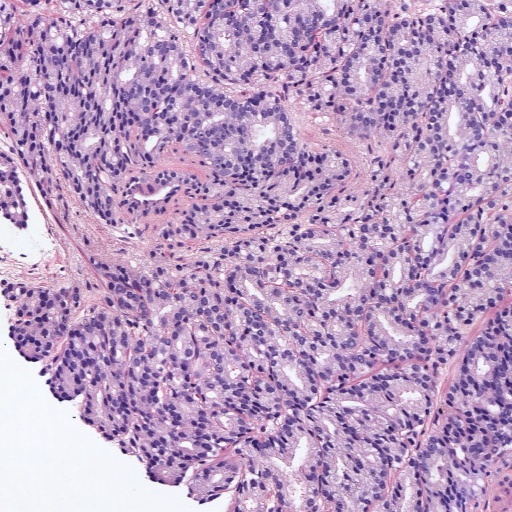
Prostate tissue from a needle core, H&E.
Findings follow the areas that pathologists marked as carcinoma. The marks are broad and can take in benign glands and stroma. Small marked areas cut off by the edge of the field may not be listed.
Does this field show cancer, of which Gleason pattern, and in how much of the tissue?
Yes: adenocarcinoma of the prostate, Gleason pattern 4.
Pattern 4 in nearly all of the tissue.